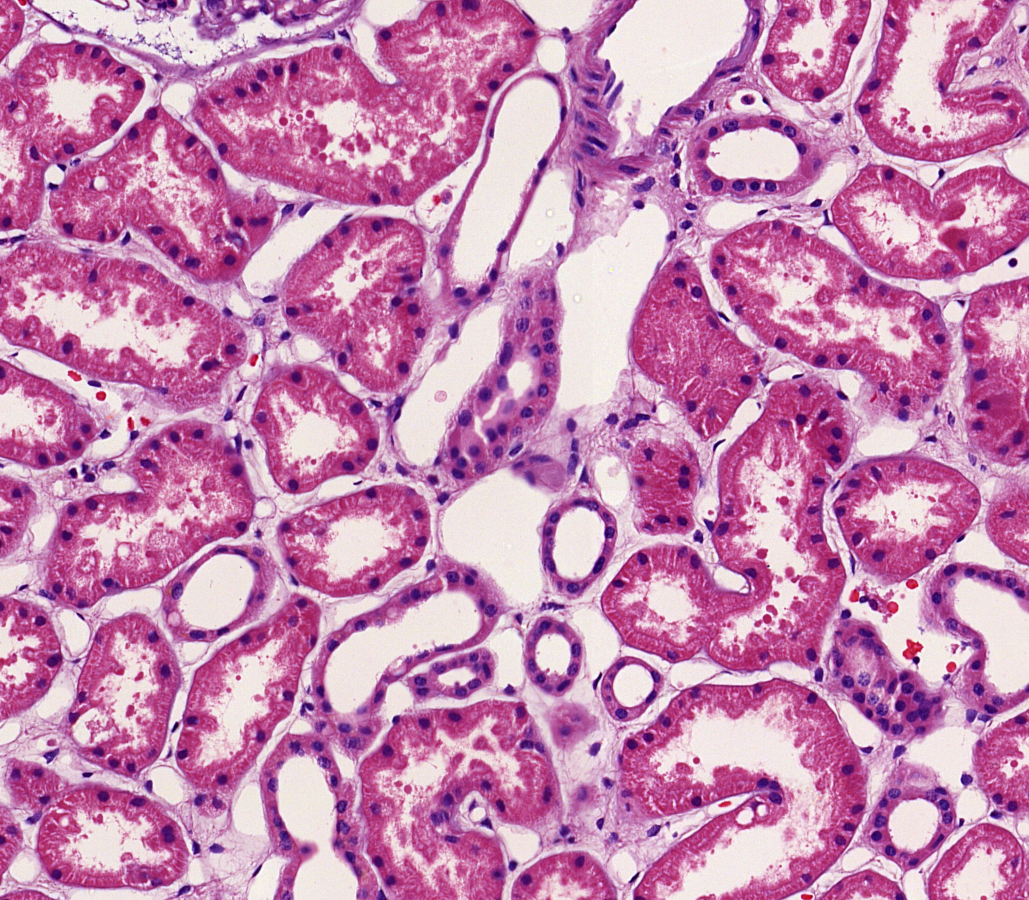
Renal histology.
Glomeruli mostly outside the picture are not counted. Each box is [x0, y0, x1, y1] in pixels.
No whole glomerulus in this field.